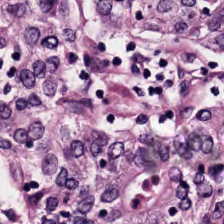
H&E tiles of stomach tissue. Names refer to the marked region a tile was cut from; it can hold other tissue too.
Tumor epithelium.
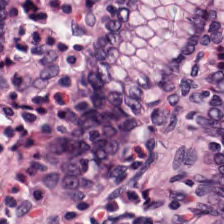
Normal gastric mucosa.